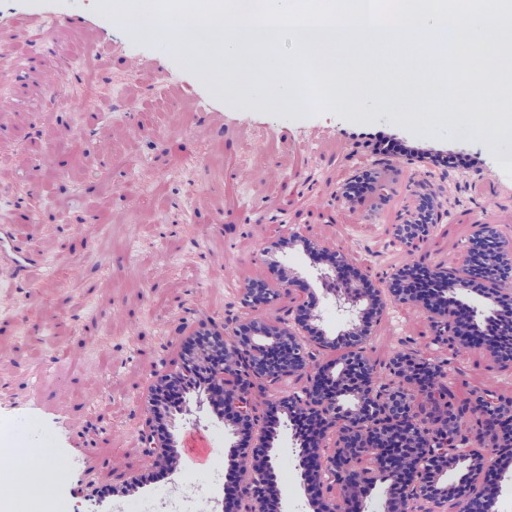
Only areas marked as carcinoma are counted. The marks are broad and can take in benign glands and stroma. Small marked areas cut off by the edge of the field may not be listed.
H&E section of a prostate core biopsy.
Benign prostatic tissue; no carcinoma.